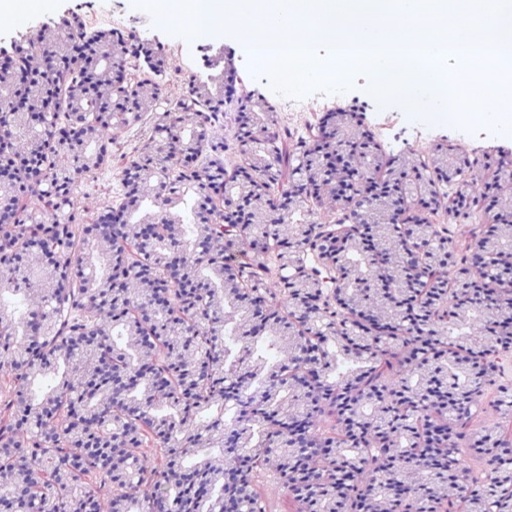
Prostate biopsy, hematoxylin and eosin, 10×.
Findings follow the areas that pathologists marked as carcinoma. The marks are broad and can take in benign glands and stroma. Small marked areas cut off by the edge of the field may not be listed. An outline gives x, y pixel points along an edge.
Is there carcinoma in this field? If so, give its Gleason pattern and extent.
Yes: adenocarcinoma, Gleason pattern 4.
Pattern 4 in nearly all of the tissue.
Cribriform pattern: absent.
Pattern 4:
0,36 0,511 511,511 511,143 373,120 357,93 280,111 232,44 187,64 77,2